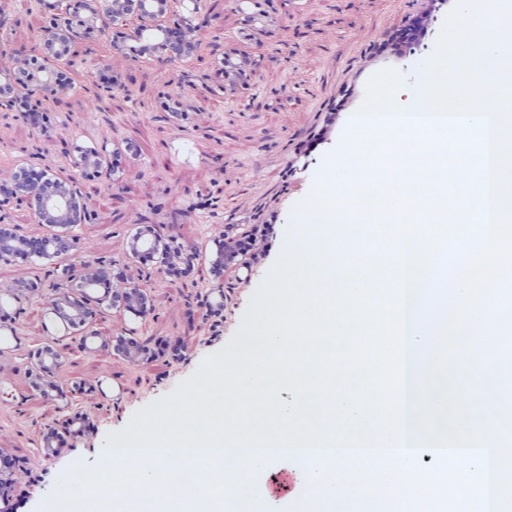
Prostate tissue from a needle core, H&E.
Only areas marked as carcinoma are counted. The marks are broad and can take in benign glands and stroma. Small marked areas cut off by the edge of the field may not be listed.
Diagnosis: adenocarcinoma
Gleason pattern 4: about 10% of the tissue
Cribriform pattern: absent.